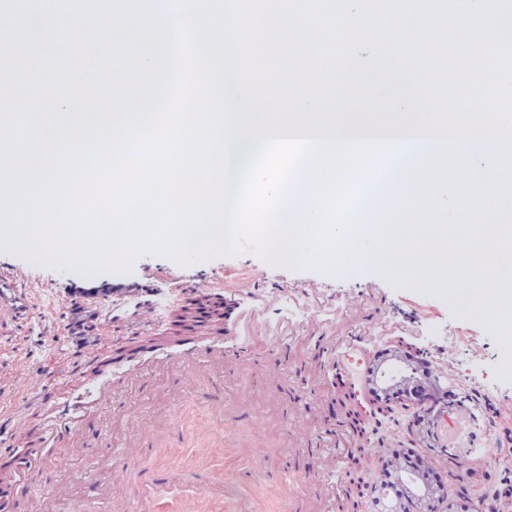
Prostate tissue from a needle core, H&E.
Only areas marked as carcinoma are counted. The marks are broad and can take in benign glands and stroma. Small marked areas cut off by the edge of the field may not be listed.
Prostatic adenocarcinoma, Gleason pattern 3 in about 15% of the tissue.